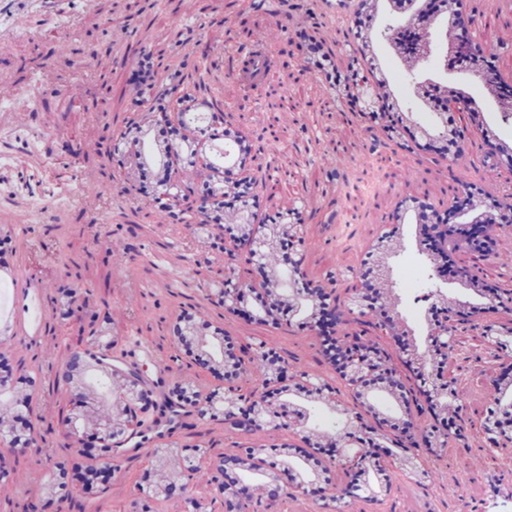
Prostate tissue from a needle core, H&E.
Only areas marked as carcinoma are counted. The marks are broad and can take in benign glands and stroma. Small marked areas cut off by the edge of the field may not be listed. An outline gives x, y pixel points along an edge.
Diagnosis: adenocarcinoma
Gleason pattern 4: about 55% of the tissue
No cribriform glands.
Pattern 4:
0,233 9,285 0,511 365,509 389,500 390,479 422,496 425,465 445,464 467,420 444,345 456,329 495,359 493,426 511,478 511,326 487,324 509,318 511,302 483,293 454,253 483,260 494,236 511,237 511,199 480,176 451,169 442,204 403,191 367,227 355,260 312,273 305,206 269,203 242,136 154,51 129,75 136,112 107,149 134,206 209,250 221,280 214,310 174,302 176,360 162,370 97,292 65,281 54,297 42,427 36,369 20,367 11,347 42,346 49,306 40,273 20,267 16,235